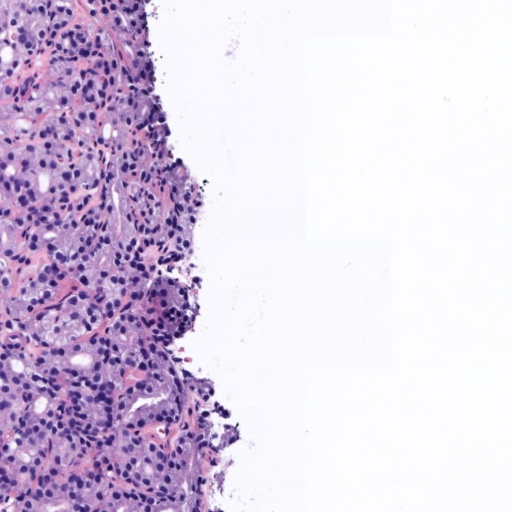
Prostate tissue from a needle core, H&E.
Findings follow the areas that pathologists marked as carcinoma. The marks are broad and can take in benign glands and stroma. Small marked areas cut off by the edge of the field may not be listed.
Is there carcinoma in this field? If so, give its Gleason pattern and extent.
Yes: adenocarcinoma of the prostate, Gleason pattern 4.
Pattern 4 in about 90% of the tissue.
No cribriform glands.